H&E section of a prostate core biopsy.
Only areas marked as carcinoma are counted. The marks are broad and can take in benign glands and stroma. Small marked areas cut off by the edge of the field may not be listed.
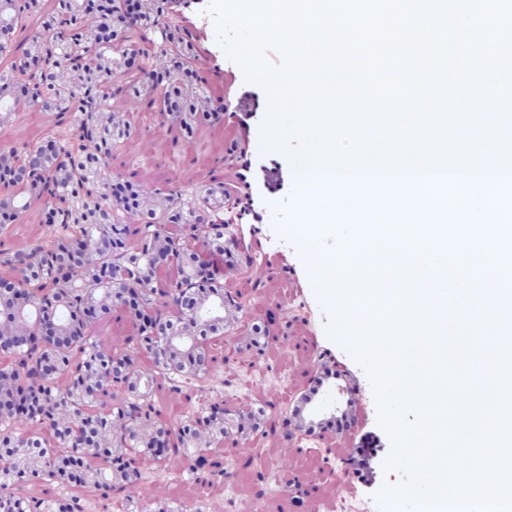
Adenocarcinoma, Gleason pattern 4 in about 80% of the tissue.
Cribriform pattern: absent.